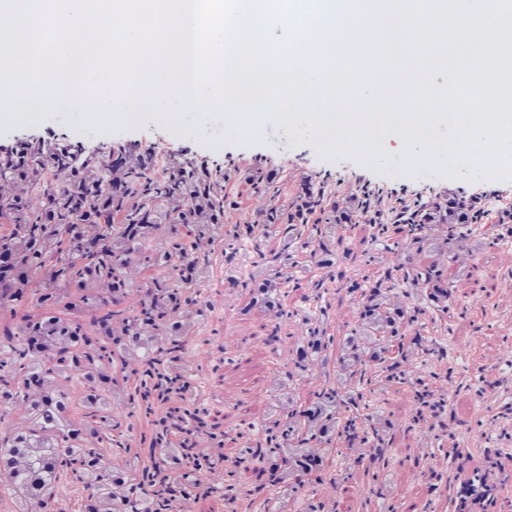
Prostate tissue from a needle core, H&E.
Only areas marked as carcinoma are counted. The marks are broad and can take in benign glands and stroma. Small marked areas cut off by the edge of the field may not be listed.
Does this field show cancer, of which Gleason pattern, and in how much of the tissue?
Yes: adenocarcinoma of the prostate, Gleason pattern 5.
Pattern 5 in about 85% of the tissue.